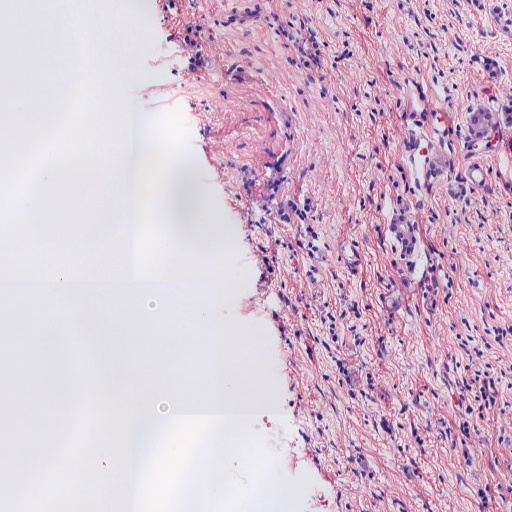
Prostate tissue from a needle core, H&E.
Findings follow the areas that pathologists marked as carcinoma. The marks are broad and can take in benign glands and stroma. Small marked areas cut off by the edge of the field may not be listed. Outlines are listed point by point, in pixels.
Diagnosis: adenocarcinoma
Gleason pattern 5: about 70% of the tissue
Pattern 5:
160,0 188,21 181,40 189,77 207,63 213,34 264,12 314,75 298,79 293,102 280,102 245,62 228,67 226,81 245,86 266,116 273,146 259,162 240,162 235,175 251,193 253,266 277,330 316,384 326,388 331,379 359,415 376,387 378,360 392,359 396,327 411,324 426,337 449,303 482,294 490,280 476,270 454,285 452,267 425,239 442,232 428,196 437,190 451,212 475,192 490,196 511,239 508,74 491,51 468,43 469,34 511,48 511,20 490,0 312,0 340,38 330,61 319,20 302,6 246,0 206,12 204,0; excluding 314,90 319,99 325,103 326,113 330,119 335,120 342,117 349,124 358,122 362,124 347,156 351,174 344,210 347,239 340,252 337,252 330,243 331,222 322,206 322,194 316,167 310,158 302,152 304,121 313,121 317,117 316,105 312,98
511,291 506,296 506,317 502,325 491,305 483,307 479,318 471,309 464,307 452,325 453,344 449,354 437,360 430,373 426,374 426,390 417,388 410,391 402,402 397,403 394,422 389,417 378,419 380,435 394,455 395,466 403,476 406,490 401,498 393,493 392,487 369,455 367,446 351,441 344,446 341,452 343,468 355,469 367,489 366,494 361,494 354,511 372,511 379,502 385,503 390,511 434,511 426,495 419,491 424,476 423,463 430,469 443,494 449,494 449,483 443,468 429,455 424,436 449,444 452,486 454,489 457,484 470,486 472,483 474,511 511,511 511,464 506,460 507,482 499,477 487,488 482,482 482,472 470,452 472,449 490,454 498,449 511,455 510,426 501,428 490,438 475,435 471,428 477,418 493,415 499,392 508,393 511,398 511,362 493,364 502,343 511,349